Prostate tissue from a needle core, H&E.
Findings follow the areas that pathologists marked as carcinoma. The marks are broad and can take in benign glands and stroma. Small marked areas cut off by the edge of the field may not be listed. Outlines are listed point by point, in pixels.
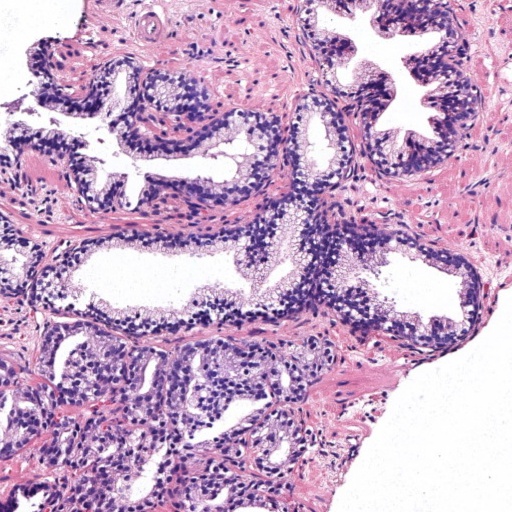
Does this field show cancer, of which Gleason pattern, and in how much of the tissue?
Yes: prostatic adenocarcinoma, Gleason pattern 4.
Pattern 4 in about 20% of the tissue.
Pattern 4:
(0, 352) (0, 500) (22, 478) (60, 408) (58, 392) (47, 380)
(42, 339) (37, 363) (67, 403) (29, 472) (63, 491) (52, 511) (310, 511) (285, 494) (312, 457) (306, 428) (287, 409) (333, 368) (329, 343) (306, 334) (144, 346) (73, 319)